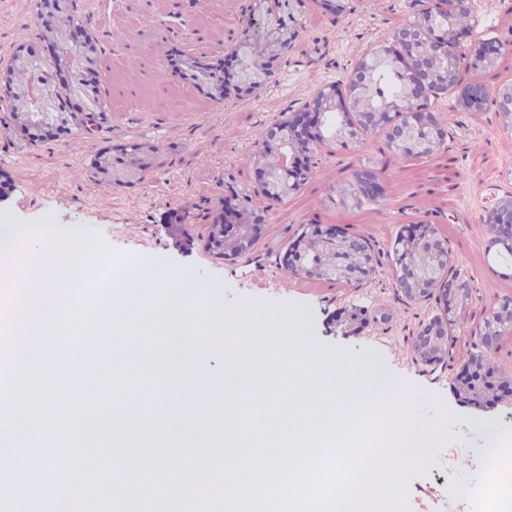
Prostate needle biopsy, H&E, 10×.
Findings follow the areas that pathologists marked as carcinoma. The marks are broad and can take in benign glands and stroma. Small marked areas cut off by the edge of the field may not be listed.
Prostatic adenocarcinoma, Gleason pattern 3 in nearly all of the tissue.